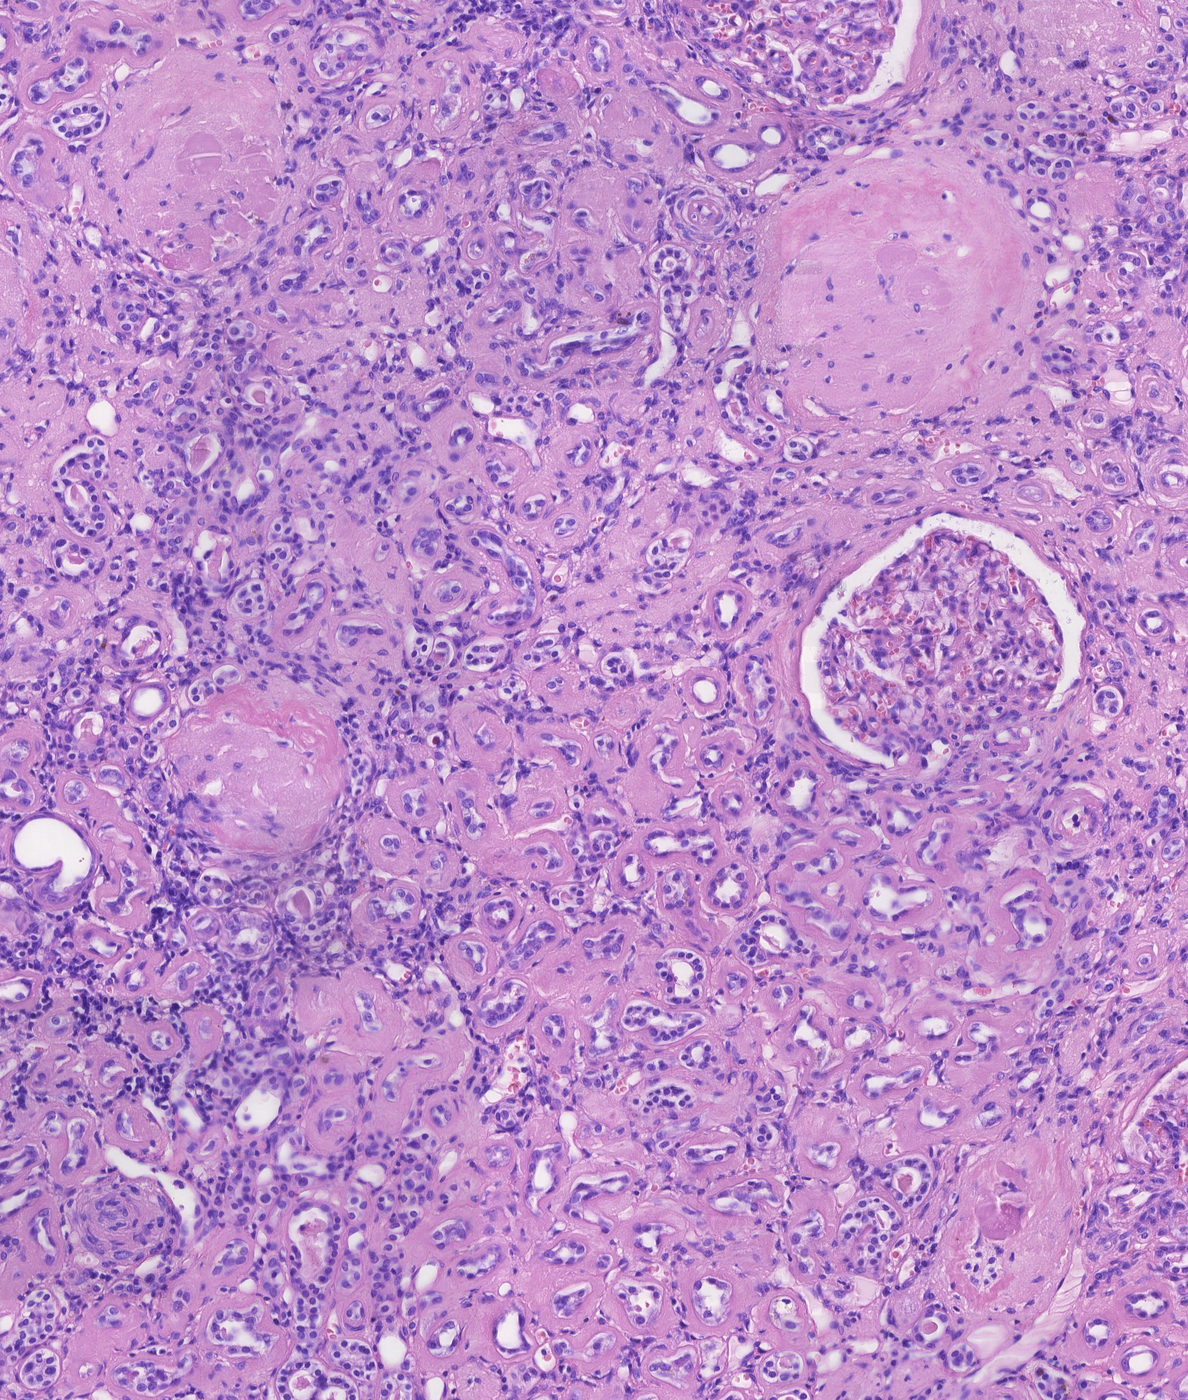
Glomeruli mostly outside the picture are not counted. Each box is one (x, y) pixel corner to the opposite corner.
Kidney tissue, H&E stain.
6 glomeruli: 3 normal and 3 sclerosed.
Sclerosed:
- (89, 54) to (289, 266)
- (169, 691) to (356, 851)
- (758, 143) to (1041, 428)
Normal:
- (658, 0) to (937, 118) (cut by the edge)
- (786, 515) to (1085, 767)
- (1118, 1047) to (1187, 1225) (cut by the edge)